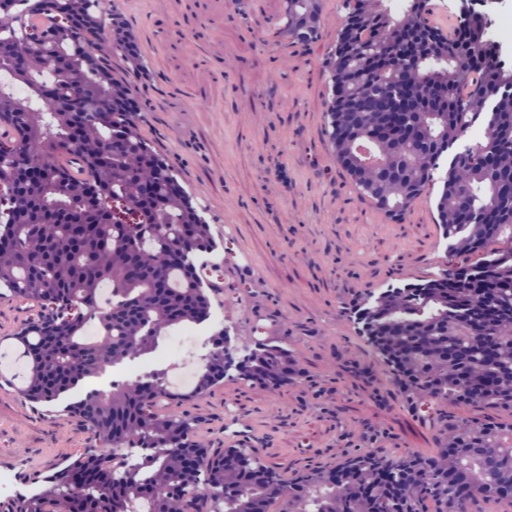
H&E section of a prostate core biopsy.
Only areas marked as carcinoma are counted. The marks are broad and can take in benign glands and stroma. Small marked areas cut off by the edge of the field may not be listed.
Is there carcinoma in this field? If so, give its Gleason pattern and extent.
Yes: adenocarcinoma of the prostate, Gleason pattern 4.
Pattern 4 in about 65% of the tissue.
There is a cribriform component.